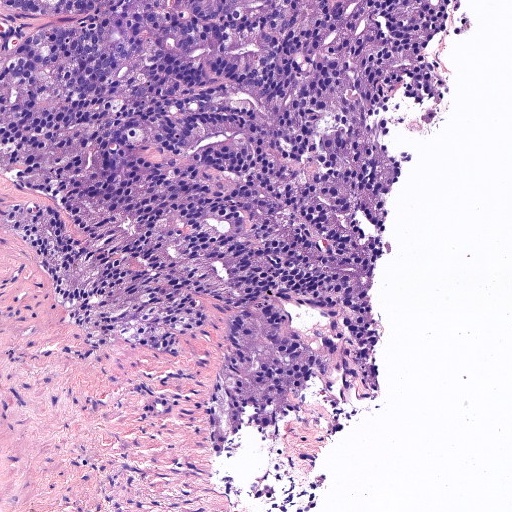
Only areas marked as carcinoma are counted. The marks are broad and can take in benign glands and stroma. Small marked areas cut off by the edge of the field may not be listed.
H&E section of a prostate core biopsy.
Prostatic adenocarcinoma, Gleason pattern 4 in about 65% of the tissue.
Cribriform glands are present.